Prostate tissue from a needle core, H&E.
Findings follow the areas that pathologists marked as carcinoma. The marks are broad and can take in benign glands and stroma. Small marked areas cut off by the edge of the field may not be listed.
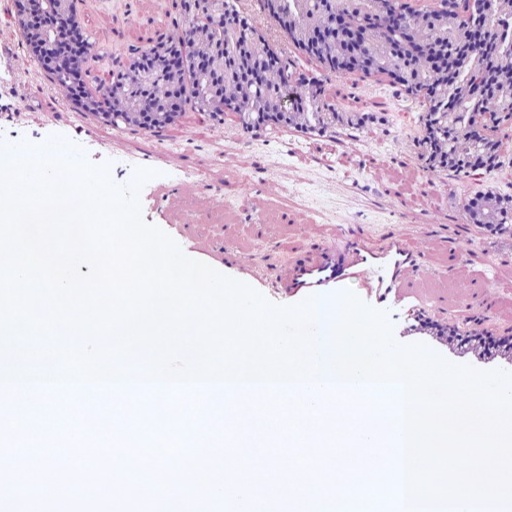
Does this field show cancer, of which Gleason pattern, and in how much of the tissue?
Yes: adenocarcinoma of the prostate, Gleason pattern 4.
Pattern 4 in about 70% of the tissue.
No cribriform glands.